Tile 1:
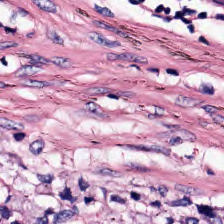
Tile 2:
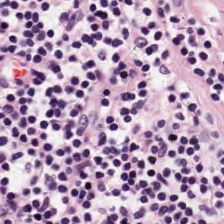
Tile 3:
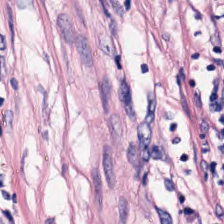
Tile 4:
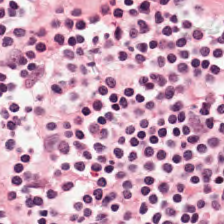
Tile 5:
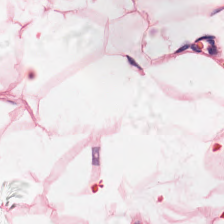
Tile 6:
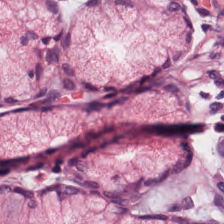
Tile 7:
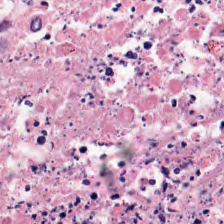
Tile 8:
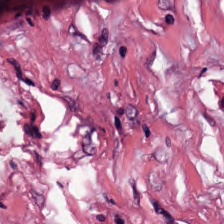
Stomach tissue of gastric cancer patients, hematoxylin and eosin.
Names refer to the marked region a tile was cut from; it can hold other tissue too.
Tile 1: stroma.
Tile 2: lymphocyte aggregate.
Tile 3: stroma.
Tile 4: lymphocyte aggregate.
Tile 5: adipose tissue.
Tile 6: normal mucosa.
Tile 7: debris.
Tile 8: stroma.